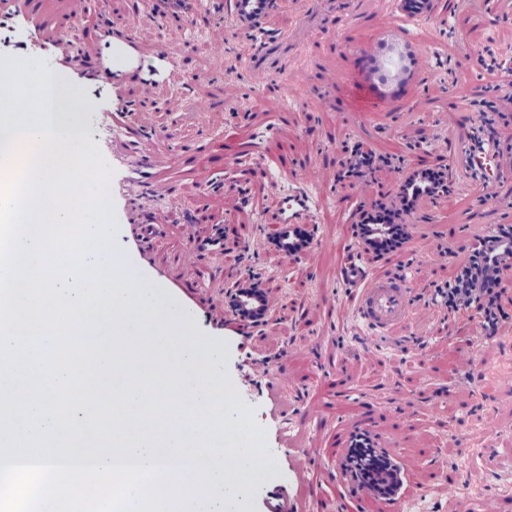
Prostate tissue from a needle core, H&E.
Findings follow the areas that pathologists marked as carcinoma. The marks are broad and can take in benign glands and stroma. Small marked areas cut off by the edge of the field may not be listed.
No carcinoma. Benign prostate.